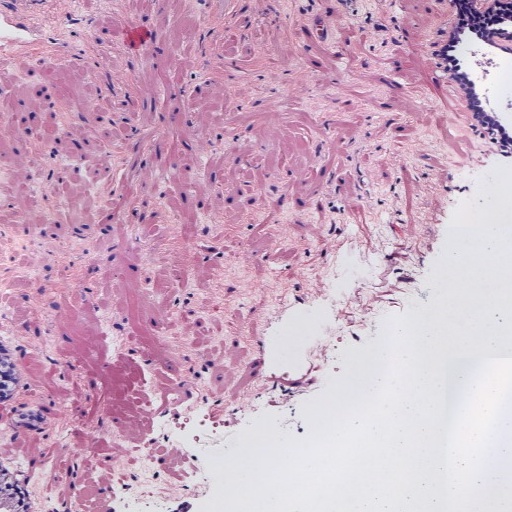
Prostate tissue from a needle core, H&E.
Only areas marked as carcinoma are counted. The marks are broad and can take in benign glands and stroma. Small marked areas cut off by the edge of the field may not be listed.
Benign prostatic tissue; no carcinoma.